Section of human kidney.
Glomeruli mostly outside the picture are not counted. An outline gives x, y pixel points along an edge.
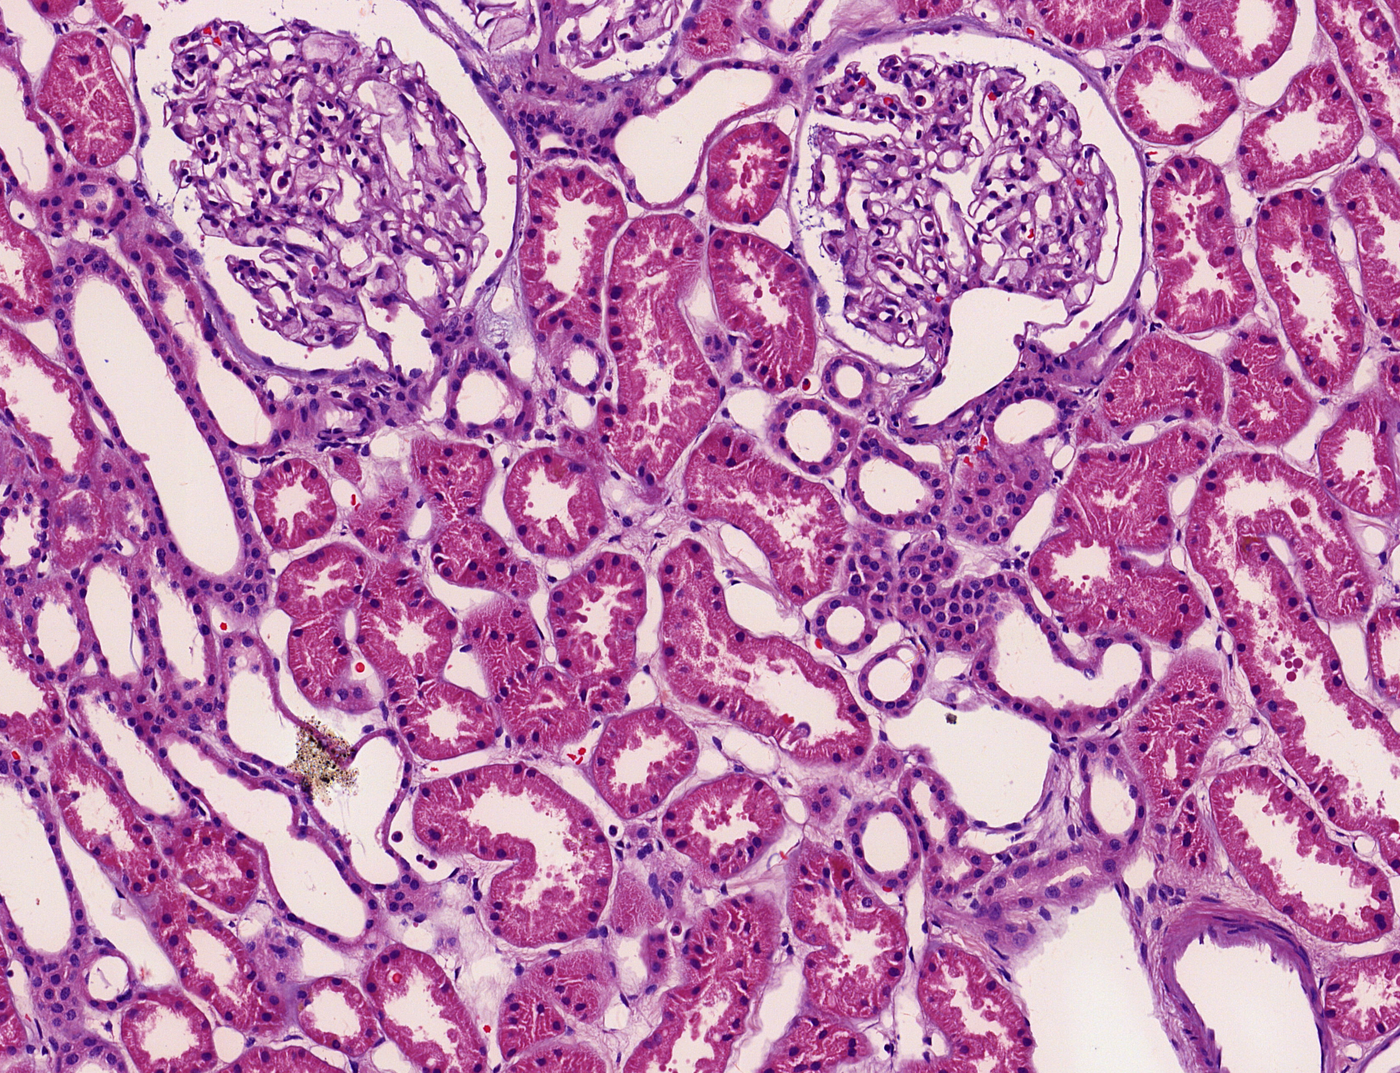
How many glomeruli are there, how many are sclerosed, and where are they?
2 glomeruli, none sclerotic.
Non-sclerosed:
- (140, 10) (121, 106) (131, 206) (174, 292) (242, 367) (334, 404) (428, 369) (503, 305) (537, 213) (520, 117) (418, 0) (159, 0) (cut by the edge)
- (1042, 34) (925, 25) (820, 53) (786, 162) (785, 240) (810, 325) (853, 378) (904, 401) (1018, 383) (1119, 325) (1153, 274) (1159, 157) (1096, 65)